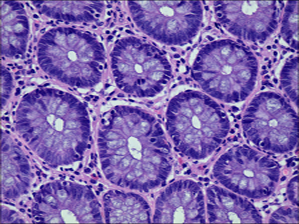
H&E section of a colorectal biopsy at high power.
Findings: benign colorectal glands without dysplasia.